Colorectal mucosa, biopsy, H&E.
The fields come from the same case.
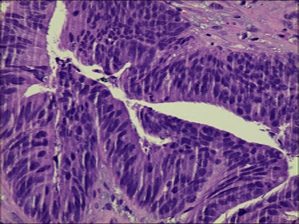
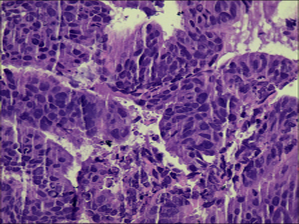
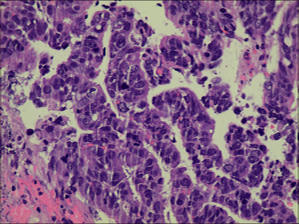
The findings are those of adenocarcinoma.